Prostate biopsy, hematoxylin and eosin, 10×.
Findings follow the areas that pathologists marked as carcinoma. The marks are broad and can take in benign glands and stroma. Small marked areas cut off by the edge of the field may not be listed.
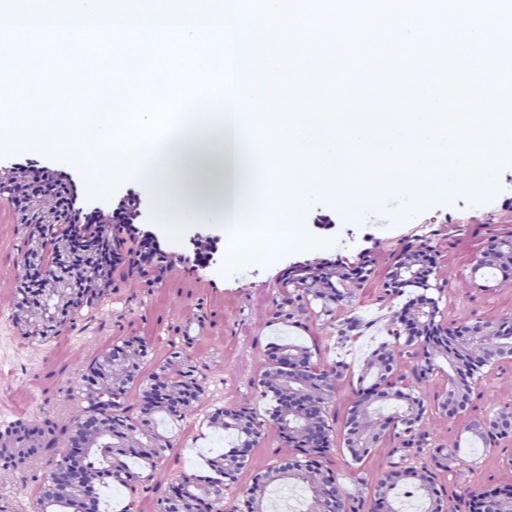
Diagnosis: adenocarcinoma of the prostate
Gleason pattern 4: about 20% of the tissue
Cribriform pattern: absent.